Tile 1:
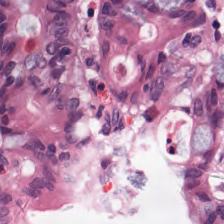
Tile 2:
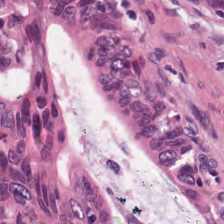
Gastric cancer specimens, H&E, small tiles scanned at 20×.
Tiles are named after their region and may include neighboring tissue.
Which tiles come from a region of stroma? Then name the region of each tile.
None of them.
Tile 1: tumor epithelium.
Tile 2: tumor epithelium.